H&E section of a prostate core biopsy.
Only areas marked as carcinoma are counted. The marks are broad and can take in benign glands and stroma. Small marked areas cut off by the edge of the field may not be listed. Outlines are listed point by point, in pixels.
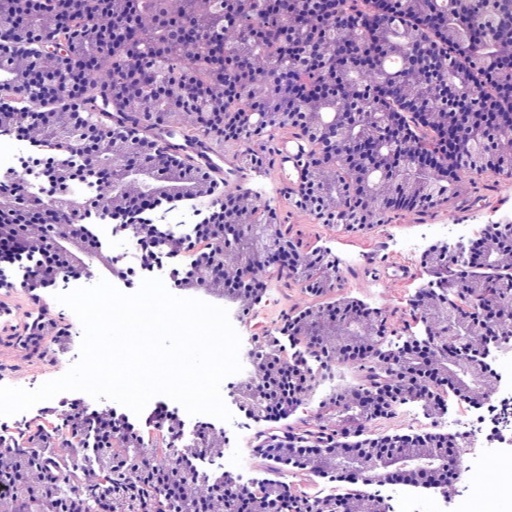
Adenocarcinoma, Gleason pattern 4 in about 40% of the tissue.
Cribriform glands are present.
Pattern 4:
0,0 0,85 227,160 269,212 365,223 511,179 511,0